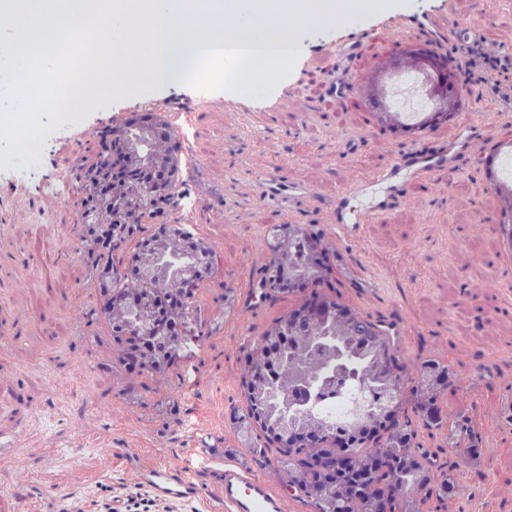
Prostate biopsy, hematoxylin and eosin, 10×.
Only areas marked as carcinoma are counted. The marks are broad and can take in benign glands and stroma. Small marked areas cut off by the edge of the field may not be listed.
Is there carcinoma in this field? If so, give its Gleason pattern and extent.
Yes: adenocarcinoma of the prostate, Gleason patterns 4 and 3.
Pattern 4 in about 35% and pattern 3 in under 5% of the tissue.